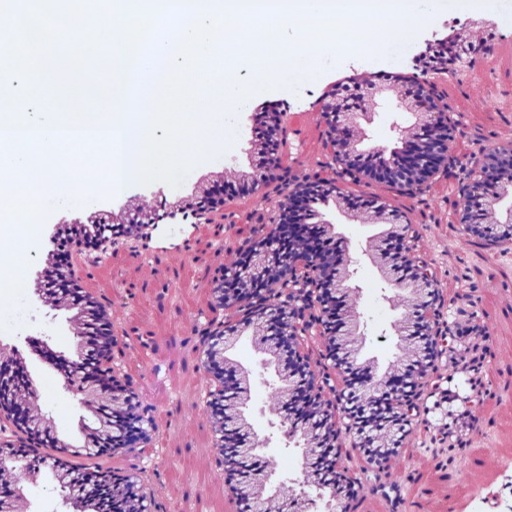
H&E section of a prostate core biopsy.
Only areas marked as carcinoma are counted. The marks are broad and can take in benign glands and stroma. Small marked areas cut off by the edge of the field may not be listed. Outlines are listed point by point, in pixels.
No carcinoma. Benign prostate.